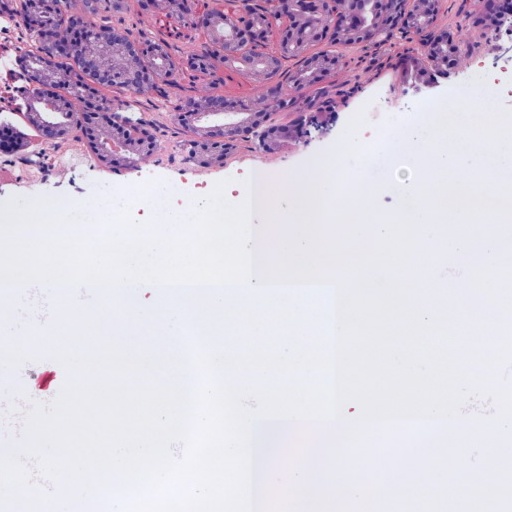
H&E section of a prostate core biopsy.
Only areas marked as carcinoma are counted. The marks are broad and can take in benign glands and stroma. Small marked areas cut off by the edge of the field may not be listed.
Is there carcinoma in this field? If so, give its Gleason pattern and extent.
Yes: adenocarcinoma of the prostate, Gleason pattern 3.
Pattern 3 in nearly all of the tissue.